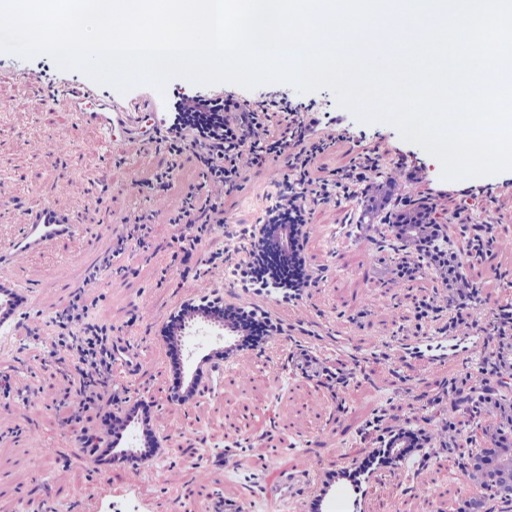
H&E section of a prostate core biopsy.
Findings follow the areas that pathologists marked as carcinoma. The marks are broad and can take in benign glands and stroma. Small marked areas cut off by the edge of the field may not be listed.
Diagnosis: prostatic adenocarcinoma
Gleason pattern 4: about 5% of the tissue